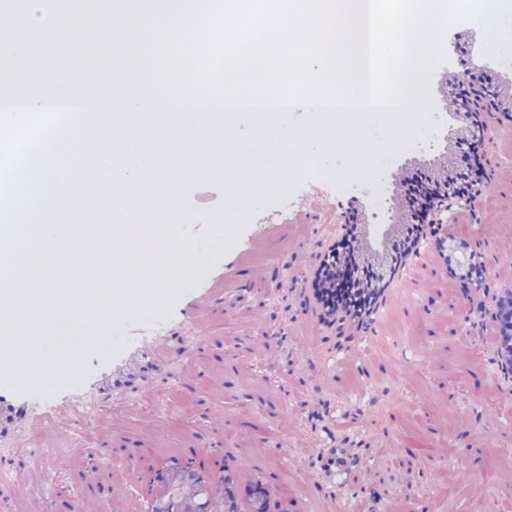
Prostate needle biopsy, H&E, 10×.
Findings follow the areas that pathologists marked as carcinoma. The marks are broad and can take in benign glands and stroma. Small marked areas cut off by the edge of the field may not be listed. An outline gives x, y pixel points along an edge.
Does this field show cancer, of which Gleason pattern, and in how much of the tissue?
Yes: adenocarcinoma of the prostate, Gleason pattern 4.
Pattern 4 in under 5% of the tissue.
Pattern 4:
268,488 260,481 248,480 244,482 248,506 244,510 239,507 227,468 230,462 237,461 238,455 228,451 218,459 211,496 205,487 204,477 196,468 175,465 160,469 158,476 162,487 150,499 150,511 269,511